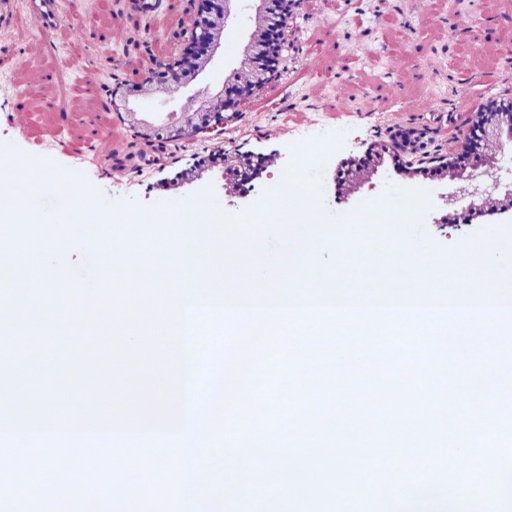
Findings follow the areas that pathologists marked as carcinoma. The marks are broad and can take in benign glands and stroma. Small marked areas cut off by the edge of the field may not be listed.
Prostate needle biopsy, H&E, 10×.
No carcinoma. Benign prostate.